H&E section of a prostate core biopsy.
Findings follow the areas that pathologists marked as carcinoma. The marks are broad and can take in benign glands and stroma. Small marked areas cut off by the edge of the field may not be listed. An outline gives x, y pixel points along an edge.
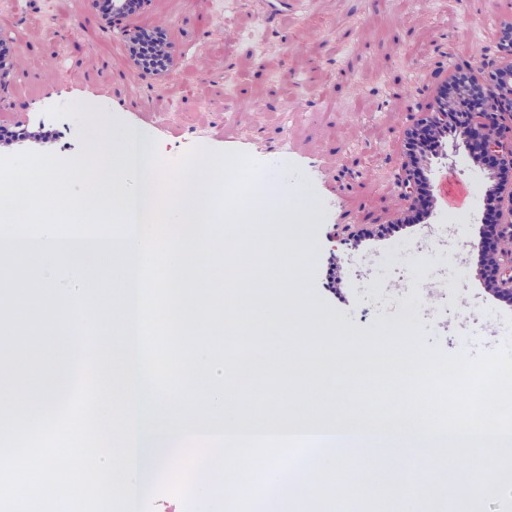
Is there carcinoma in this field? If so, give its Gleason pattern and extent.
No carcinoma. Benign prostate.